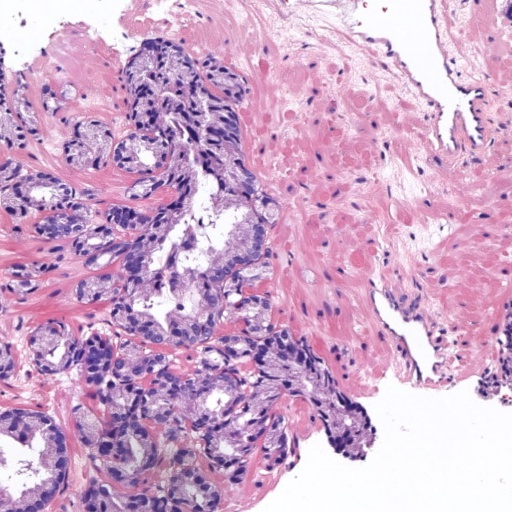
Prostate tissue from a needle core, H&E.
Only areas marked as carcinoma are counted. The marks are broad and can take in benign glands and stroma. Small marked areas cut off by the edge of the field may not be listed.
Prostatic adenocarcinoma, Gleason pattern 4 in about 10% and pattern 3 in under 5% of the tissue.
No cribriform glands.